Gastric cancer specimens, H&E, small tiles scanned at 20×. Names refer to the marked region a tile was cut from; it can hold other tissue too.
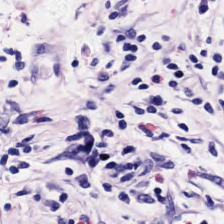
Region of stroma.
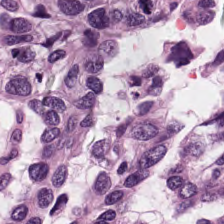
Region of tumor epithelium.
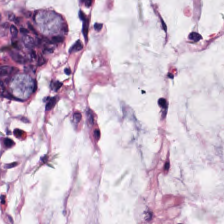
Region of mucin.
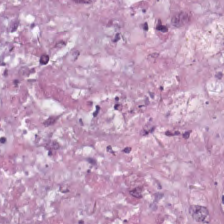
Region of debris.